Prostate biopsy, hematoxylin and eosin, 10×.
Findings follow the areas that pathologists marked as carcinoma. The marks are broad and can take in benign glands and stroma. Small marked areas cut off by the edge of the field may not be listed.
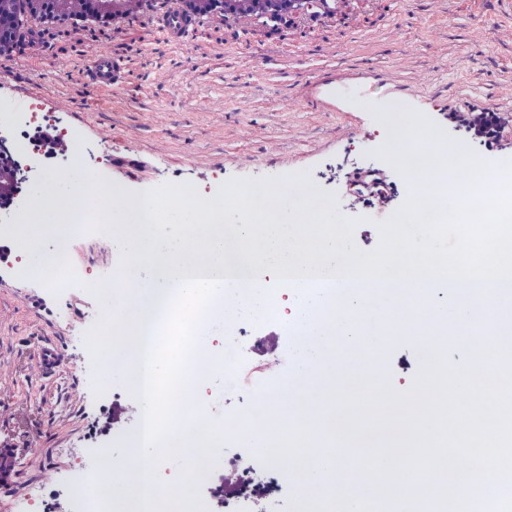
Diagnosis: adenocarcinoma of the prostate
Gleason pattern 4: about 10% of the tissue